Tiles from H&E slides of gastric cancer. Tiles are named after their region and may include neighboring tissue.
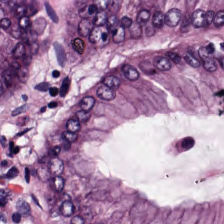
Tumor epithelium.
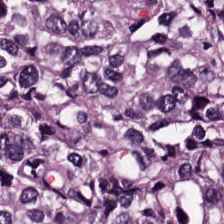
Tumor epithelium.
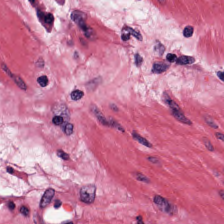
Muscle.
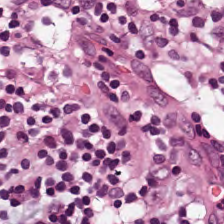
Lymphocyte aggregate.
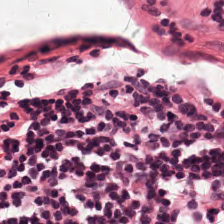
Lymphocyte aggregate.
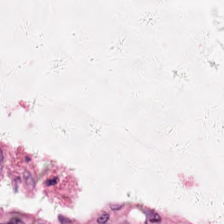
Mucus.